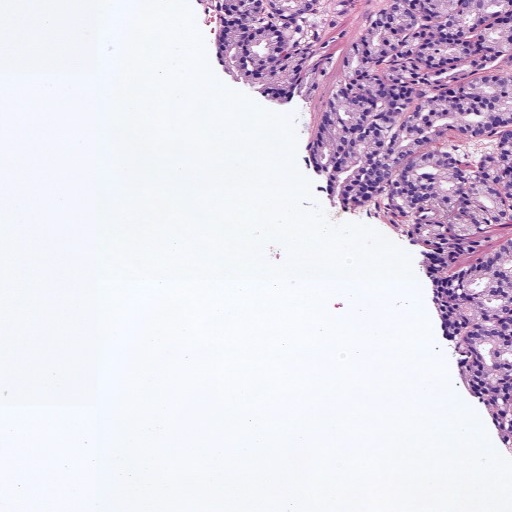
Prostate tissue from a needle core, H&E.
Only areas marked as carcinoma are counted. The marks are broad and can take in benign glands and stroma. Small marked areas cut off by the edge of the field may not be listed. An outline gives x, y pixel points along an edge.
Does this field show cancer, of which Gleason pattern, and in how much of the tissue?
Yes: adenocarcinoma, Gleason pattern 4.
Pattern 4 in nearly all of the tissue.
Pattern 4:
193,0 225,76 305,106 300,160 332,215 417,249 456,377 511,456 511,0